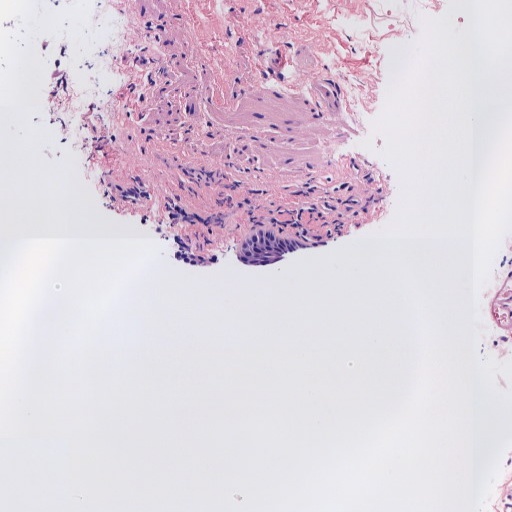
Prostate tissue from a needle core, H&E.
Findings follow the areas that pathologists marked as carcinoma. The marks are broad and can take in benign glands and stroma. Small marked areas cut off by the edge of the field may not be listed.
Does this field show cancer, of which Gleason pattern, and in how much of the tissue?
Benign prostatic tissue; no carcinoma.